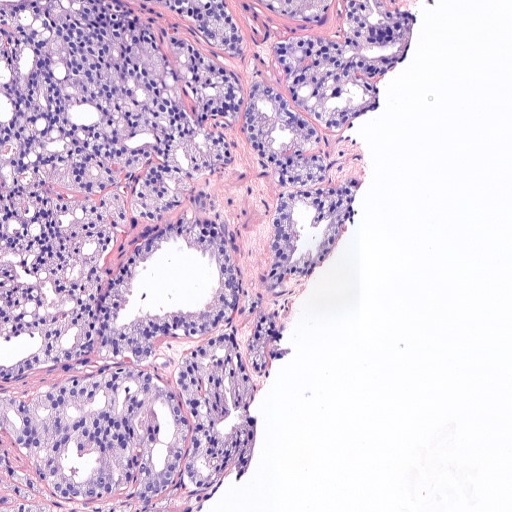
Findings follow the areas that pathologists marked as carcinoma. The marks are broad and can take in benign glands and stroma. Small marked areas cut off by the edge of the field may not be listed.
H&E section of a prostate core biopsy.
Adenocarcinoma, Gleason pattern 4 in about 65% of the tissue.
Cribriform glands are present.